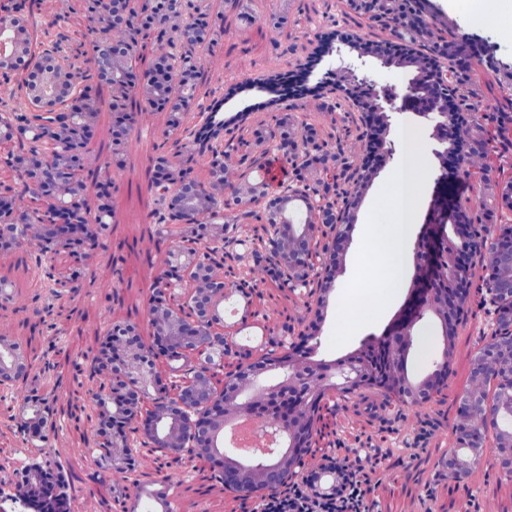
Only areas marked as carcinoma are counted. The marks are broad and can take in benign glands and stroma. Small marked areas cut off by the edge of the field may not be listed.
Prostate tissue from a needle core, H&E.
Prostatic adenocarcinoma, Gleason pattern 4 in nearly all of the tissue.